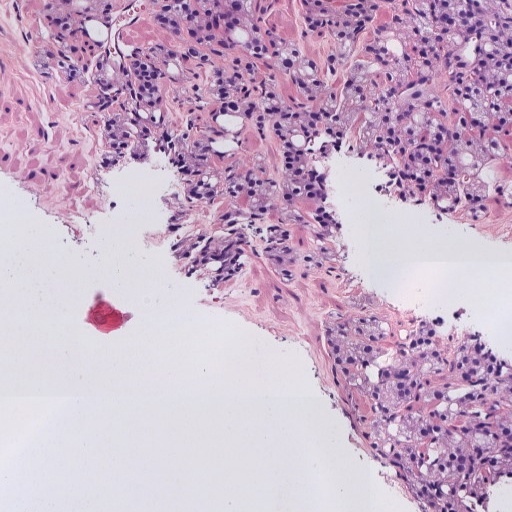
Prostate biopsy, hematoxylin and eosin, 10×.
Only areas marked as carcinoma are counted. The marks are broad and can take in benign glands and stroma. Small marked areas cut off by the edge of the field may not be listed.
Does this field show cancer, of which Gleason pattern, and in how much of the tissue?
Yes: prostatic adenocarcinoma, Gleason pattern 4.
Pattern 4 in about 80% of the tissue.
Cribriform pattern: absent.